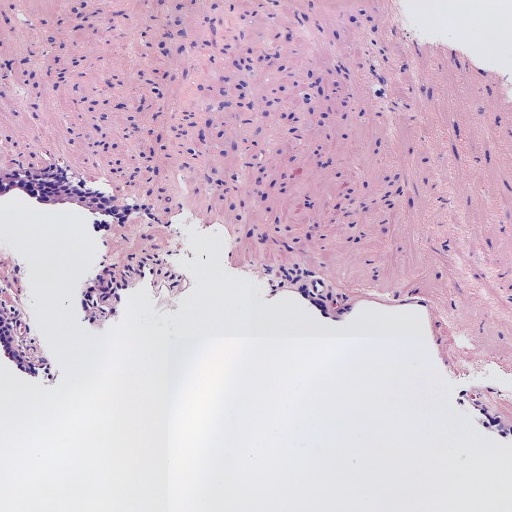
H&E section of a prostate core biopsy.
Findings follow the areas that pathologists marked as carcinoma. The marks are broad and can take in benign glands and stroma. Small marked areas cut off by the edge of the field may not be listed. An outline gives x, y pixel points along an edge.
No carcinoma. Benign prostate.